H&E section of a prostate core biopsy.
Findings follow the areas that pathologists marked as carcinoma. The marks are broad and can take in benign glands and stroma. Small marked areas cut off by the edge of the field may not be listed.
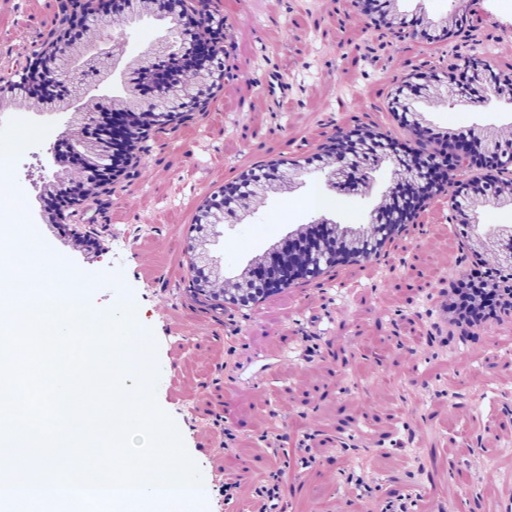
Benign prostatic tissue; no carcinoma.